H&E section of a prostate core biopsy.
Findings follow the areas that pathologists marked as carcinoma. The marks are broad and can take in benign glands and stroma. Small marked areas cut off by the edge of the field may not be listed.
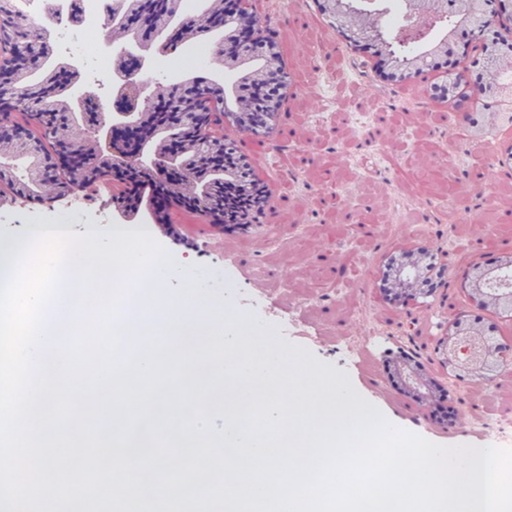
Prostatic adenocarcinoma, Gleason pattern 3 in about 25% of the tissue.